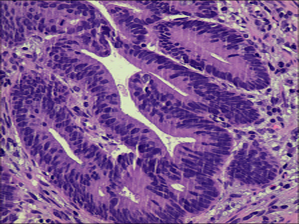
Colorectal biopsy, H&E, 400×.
The findings are those of adenocarcinoma.